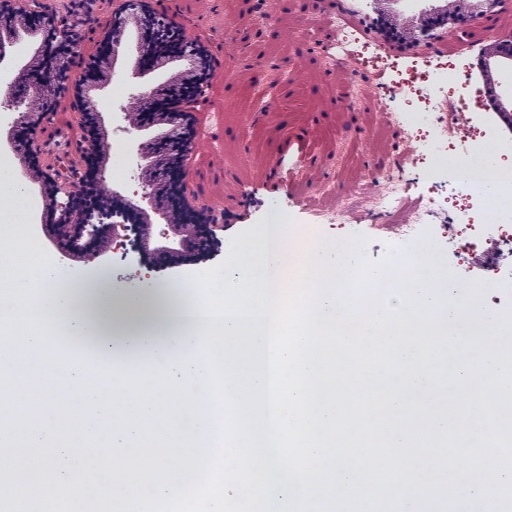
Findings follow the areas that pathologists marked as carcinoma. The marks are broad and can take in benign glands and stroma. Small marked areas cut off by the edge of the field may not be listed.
Prostate needle biopsy, H&E, 10×.
Benign prostatic tissue; no carcinoma.